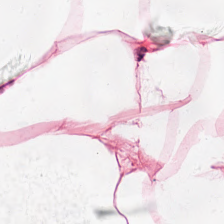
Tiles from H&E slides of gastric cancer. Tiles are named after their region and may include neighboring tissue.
Tissue type: adipose tissue.
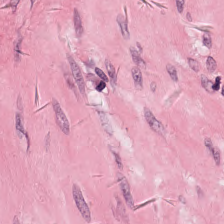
Tissue type: smooth muscle.
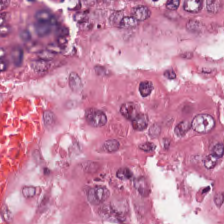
Tissue type: tumor epithelium.
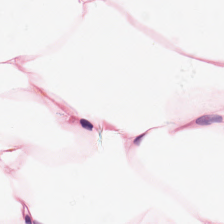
Tissue type: adipose tissue.